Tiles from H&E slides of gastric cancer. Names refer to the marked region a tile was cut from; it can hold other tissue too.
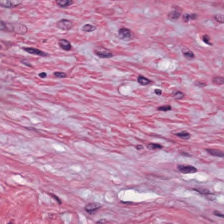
Tissue type: stroma.